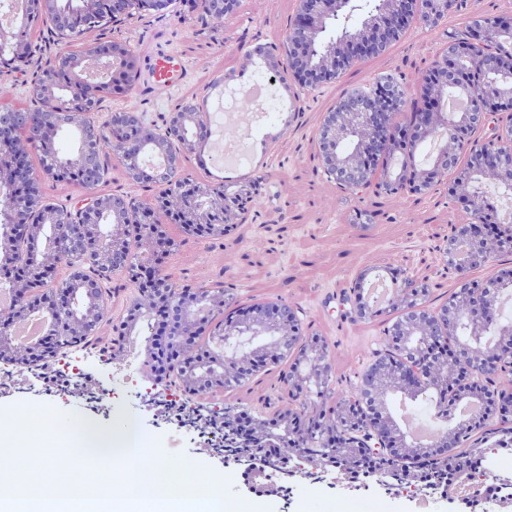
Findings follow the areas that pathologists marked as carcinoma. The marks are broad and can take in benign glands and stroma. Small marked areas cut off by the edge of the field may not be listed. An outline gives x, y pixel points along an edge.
H&E section of a prostate core biopsy.
Adenocarcinoma of the prostate, Gleason pattern 3 in nearly all of the tissue.
Pattern 3:
0,0 0,400 106,422 130,386 172,449 287,508 308,481 511,511 489,466 511,454 511,0